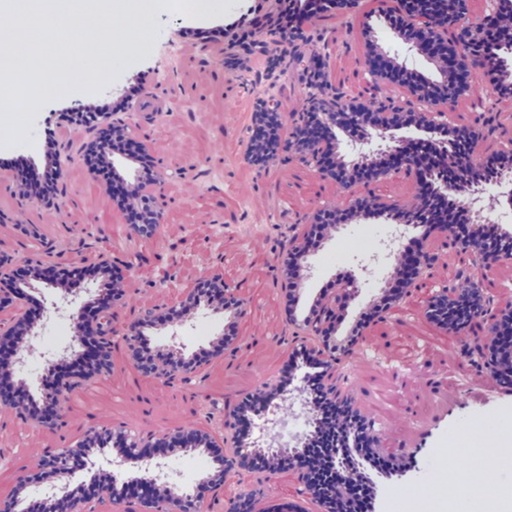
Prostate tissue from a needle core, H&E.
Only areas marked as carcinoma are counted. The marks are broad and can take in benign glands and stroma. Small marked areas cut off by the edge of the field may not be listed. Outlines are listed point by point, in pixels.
No carcinoma. Benign prostate.